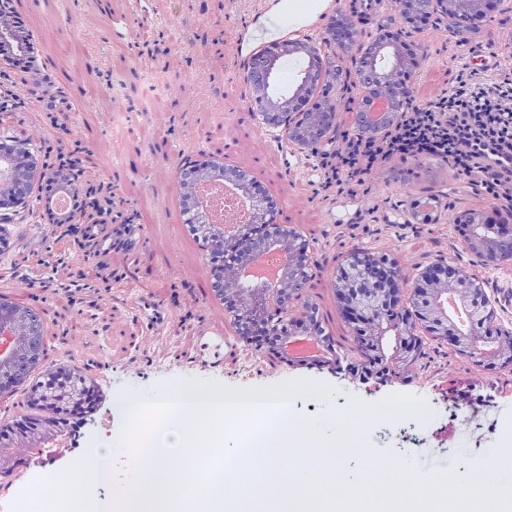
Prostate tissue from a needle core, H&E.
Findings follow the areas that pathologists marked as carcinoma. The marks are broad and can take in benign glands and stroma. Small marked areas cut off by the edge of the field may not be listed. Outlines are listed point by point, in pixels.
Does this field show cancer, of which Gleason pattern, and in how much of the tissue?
Yes: adenocarcinoma, Gleason pattern 3.
Pattern 3 in about 65% of the tissue.
Pattern 3:
0,301 0,486 28,467 10,474 101,403 79,433 84,437 106,400 105,386 85,364 56,361 35,372 48,344 47,330 32,311
0,0 0,93 21,122 17,140 0,142 0,268 11,261 18,238 42,223 59,227 81,261 134,258 144,248 147,224 116,204 97,174 85,177 77,150 55,151 34,164 32,143 45,132 66,135 69,108 54,86 54,57 27,36 8,0
234,55 257,156 243,166 186,158 172,209 180,244 239,338 252,347 274,340 277,355 307,371 359,363 363,347 383,344 400,372 416,371 426,347 456,352 489,376 510,374 511,16 495,15 502,0 350,0 251,64